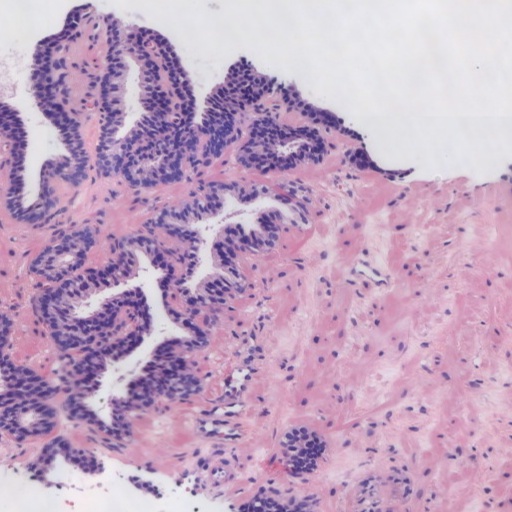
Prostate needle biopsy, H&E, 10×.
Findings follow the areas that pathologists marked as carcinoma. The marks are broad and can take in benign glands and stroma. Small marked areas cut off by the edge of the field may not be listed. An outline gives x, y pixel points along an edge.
Benign prostatic tissue; no carcinoma.